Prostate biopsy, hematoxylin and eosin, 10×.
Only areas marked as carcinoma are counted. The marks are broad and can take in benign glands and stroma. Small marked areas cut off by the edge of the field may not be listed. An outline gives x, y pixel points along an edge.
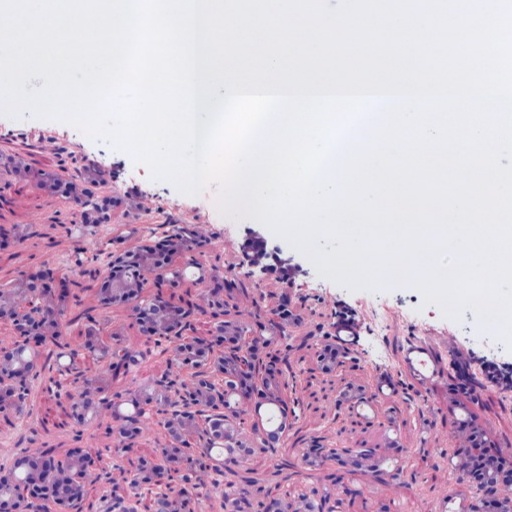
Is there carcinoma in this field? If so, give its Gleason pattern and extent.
Yes: adenocarcinoma of the prostate, Gleason pattern 4.
Pattern 4 in about 85% of the tissue.
Pattern 4:
(0, 184) (0, 511) (511, 511) (511, 409) (465, 364)